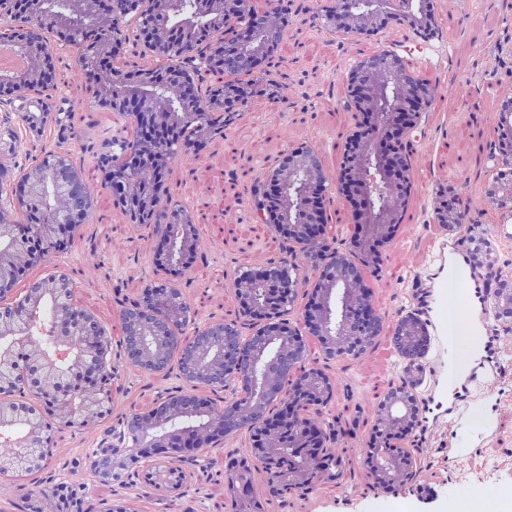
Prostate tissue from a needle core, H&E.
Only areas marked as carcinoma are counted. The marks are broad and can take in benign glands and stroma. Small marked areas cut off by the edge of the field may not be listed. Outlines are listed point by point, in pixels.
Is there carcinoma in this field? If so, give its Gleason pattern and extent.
Yes: adenocarcinoma of the prostate, Gleason pattern 3.
Pattern 3 in about 75% of the tissue.
Pattern 3:
0,0 0,511 260,511 269,492 300,502 357,478 417,492 425,460 398,434 422,408 434,333 399,308 377,413 337,394 335,372 390,324 323,243 325,165 303,140 269,164 275,262 250,266 237,318 205,332 189,317 214,255 165,182 189,146 229,143 293,5
338,0 334,24 341,33 365,43 341,108 349,132 337,178 343,195 344,235 359,262 374,268 401,246 424,213 429,237 441,245 451,242 445,252 455,248 480,279 492,310 493,365 511,354 511,264 500,232 511,224 511,0 493,0 498,42 495,55 480,66 483,80 495,94 495,114 489,123 492,151 486,165 486,191 476,198 430,176 426,132 432,113 398,54 423,35 438,35 440,40 444,27 437,11 445,3 483,0